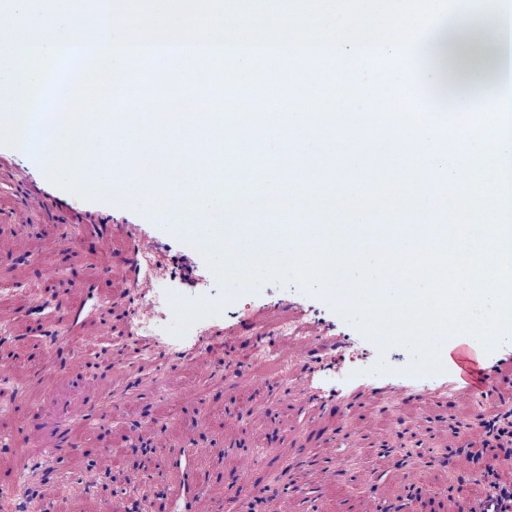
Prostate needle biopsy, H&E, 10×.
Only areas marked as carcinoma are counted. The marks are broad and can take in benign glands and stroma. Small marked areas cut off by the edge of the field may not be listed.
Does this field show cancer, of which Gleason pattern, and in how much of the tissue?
No carcinoma. Benign prostate.